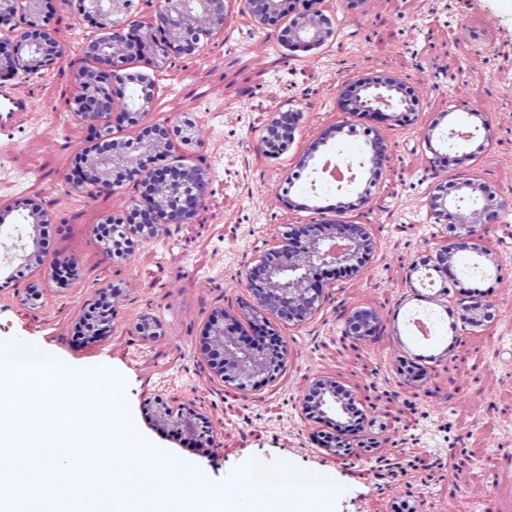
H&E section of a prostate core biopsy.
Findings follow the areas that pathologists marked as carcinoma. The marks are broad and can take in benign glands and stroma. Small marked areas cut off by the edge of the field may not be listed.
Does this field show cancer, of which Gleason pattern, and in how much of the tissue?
Yes: adenocarcinoma, Gleason pattern 3.
Pattern 3 in about 35% of the tissue.